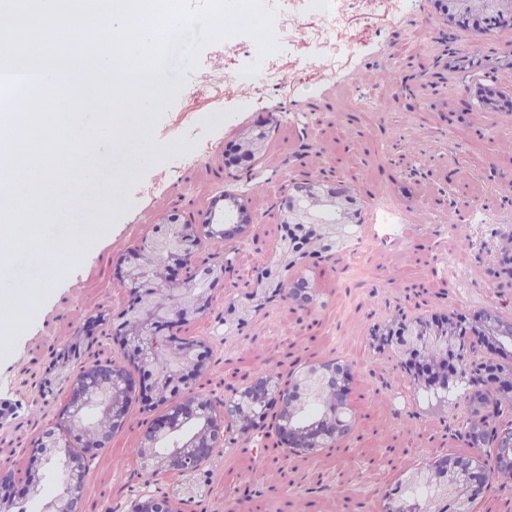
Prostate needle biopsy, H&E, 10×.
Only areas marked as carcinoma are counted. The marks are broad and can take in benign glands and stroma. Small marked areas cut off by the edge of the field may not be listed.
Adenocarcinoma of the prostate, Gleason pattern 3 in about 60% of the tissue.